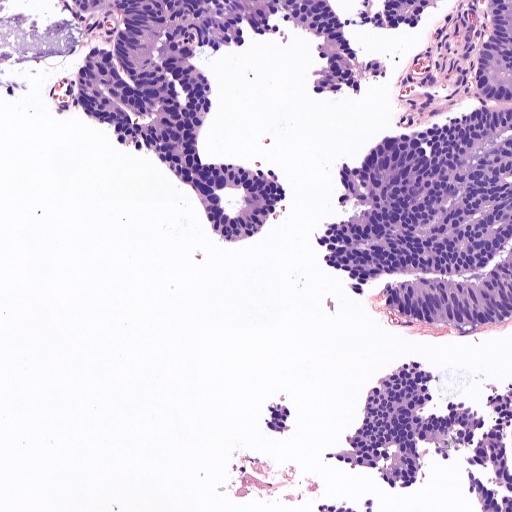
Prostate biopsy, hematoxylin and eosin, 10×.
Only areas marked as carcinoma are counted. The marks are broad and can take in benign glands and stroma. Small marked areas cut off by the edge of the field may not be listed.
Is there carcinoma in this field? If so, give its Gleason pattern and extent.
Yes: prostatic adenocarcinoma, Gleason pattern 4.
Pattern 4 in under 5% of the tissue.
No cribriform glands.